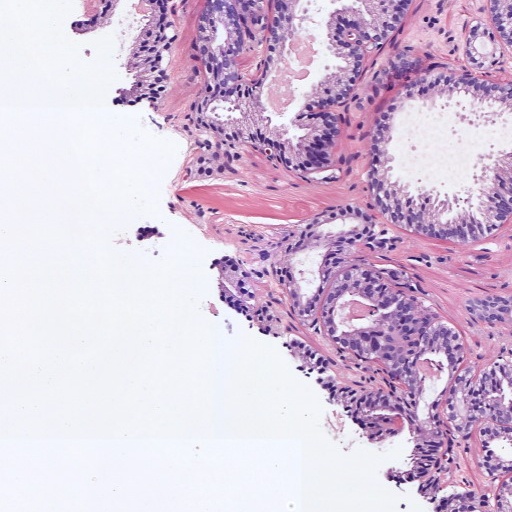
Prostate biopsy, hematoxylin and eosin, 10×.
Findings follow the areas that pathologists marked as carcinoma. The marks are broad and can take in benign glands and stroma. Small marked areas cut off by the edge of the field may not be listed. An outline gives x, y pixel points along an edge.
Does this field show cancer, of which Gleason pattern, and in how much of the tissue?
Yes: adenocarcinoma, Gleason pattern 3.
Pattern 3 in about 55% of the tissue.
Pattern 3:
78,0 75,37 109,28 120,6 137,16 109,103 145,108 183,140 167,186 189,223 259,207 348,214 422,269 455,267 511,224 511,146 478,151 454,191 401,180 394,154 408,104 476,130 511,115 511,0 327,0 324,18 313,0